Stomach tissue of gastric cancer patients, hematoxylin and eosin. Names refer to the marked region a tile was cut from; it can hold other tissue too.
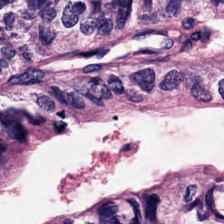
Tissue class: tumor epithelium.
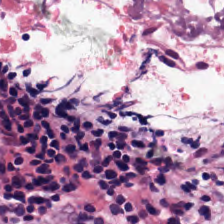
Tissue class: lymphocyte aggregate.
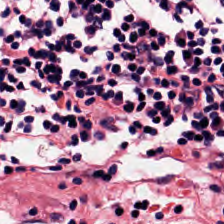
Tissue class: lymphocyte aggregate.
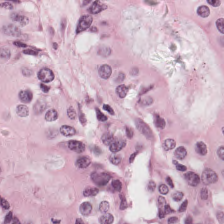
Tissue class: tumor epithelium.
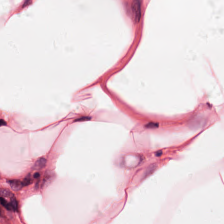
Tissue class: adipose tissue.
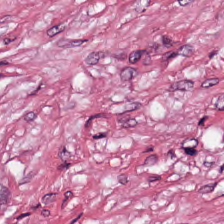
Tissue class: stroma.